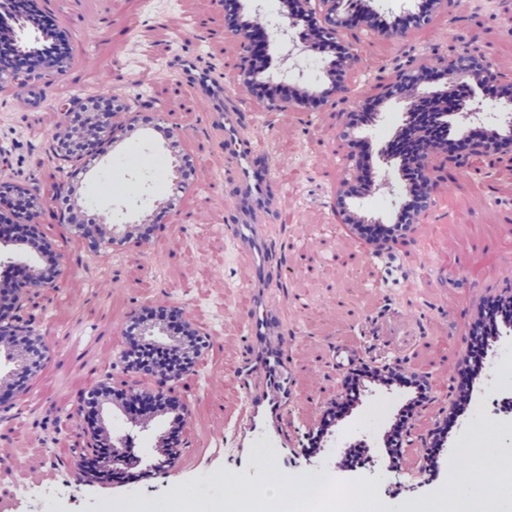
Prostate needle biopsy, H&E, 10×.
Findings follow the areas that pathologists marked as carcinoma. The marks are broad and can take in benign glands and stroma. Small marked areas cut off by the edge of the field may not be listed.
Benign prostatic tissue; no carcinoma.